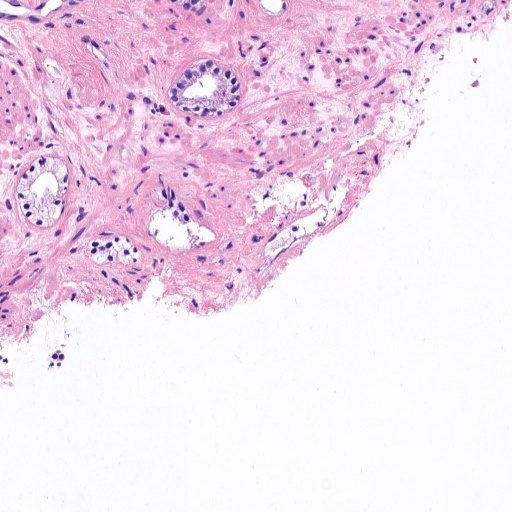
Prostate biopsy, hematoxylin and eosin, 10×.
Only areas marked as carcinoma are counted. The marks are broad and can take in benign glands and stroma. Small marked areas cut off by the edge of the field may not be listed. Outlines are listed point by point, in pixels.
Prostatic adenocarcinoma, Gleason pattern 3 in about 10% of the tissue.
Pattern 3:
(63, 157) (37, 153) (14, 178) (4, 179) (0, 172) (0, 247) (60, 221) (69, 178)
(168, 82) (166, 96) (169, 106) (194, 117) (218, 119) (233, 115) (232, 111) (242, 100) (239, 78) (212, 58) (194, 58)